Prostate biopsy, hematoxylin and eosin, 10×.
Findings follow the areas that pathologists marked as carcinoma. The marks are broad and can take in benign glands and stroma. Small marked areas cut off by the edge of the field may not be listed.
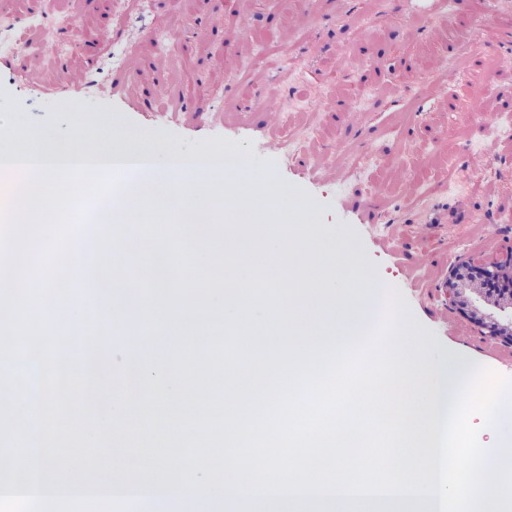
No carcinoma. Benign prostate.